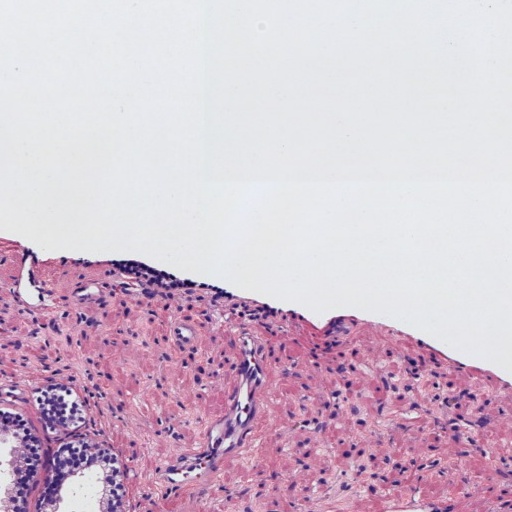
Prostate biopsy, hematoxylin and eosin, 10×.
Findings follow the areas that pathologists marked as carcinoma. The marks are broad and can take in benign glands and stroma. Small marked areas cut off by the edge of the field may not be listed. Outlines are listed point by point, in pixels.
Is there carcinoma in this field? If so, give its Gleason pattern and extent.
No carcinoma. Benign prostate.